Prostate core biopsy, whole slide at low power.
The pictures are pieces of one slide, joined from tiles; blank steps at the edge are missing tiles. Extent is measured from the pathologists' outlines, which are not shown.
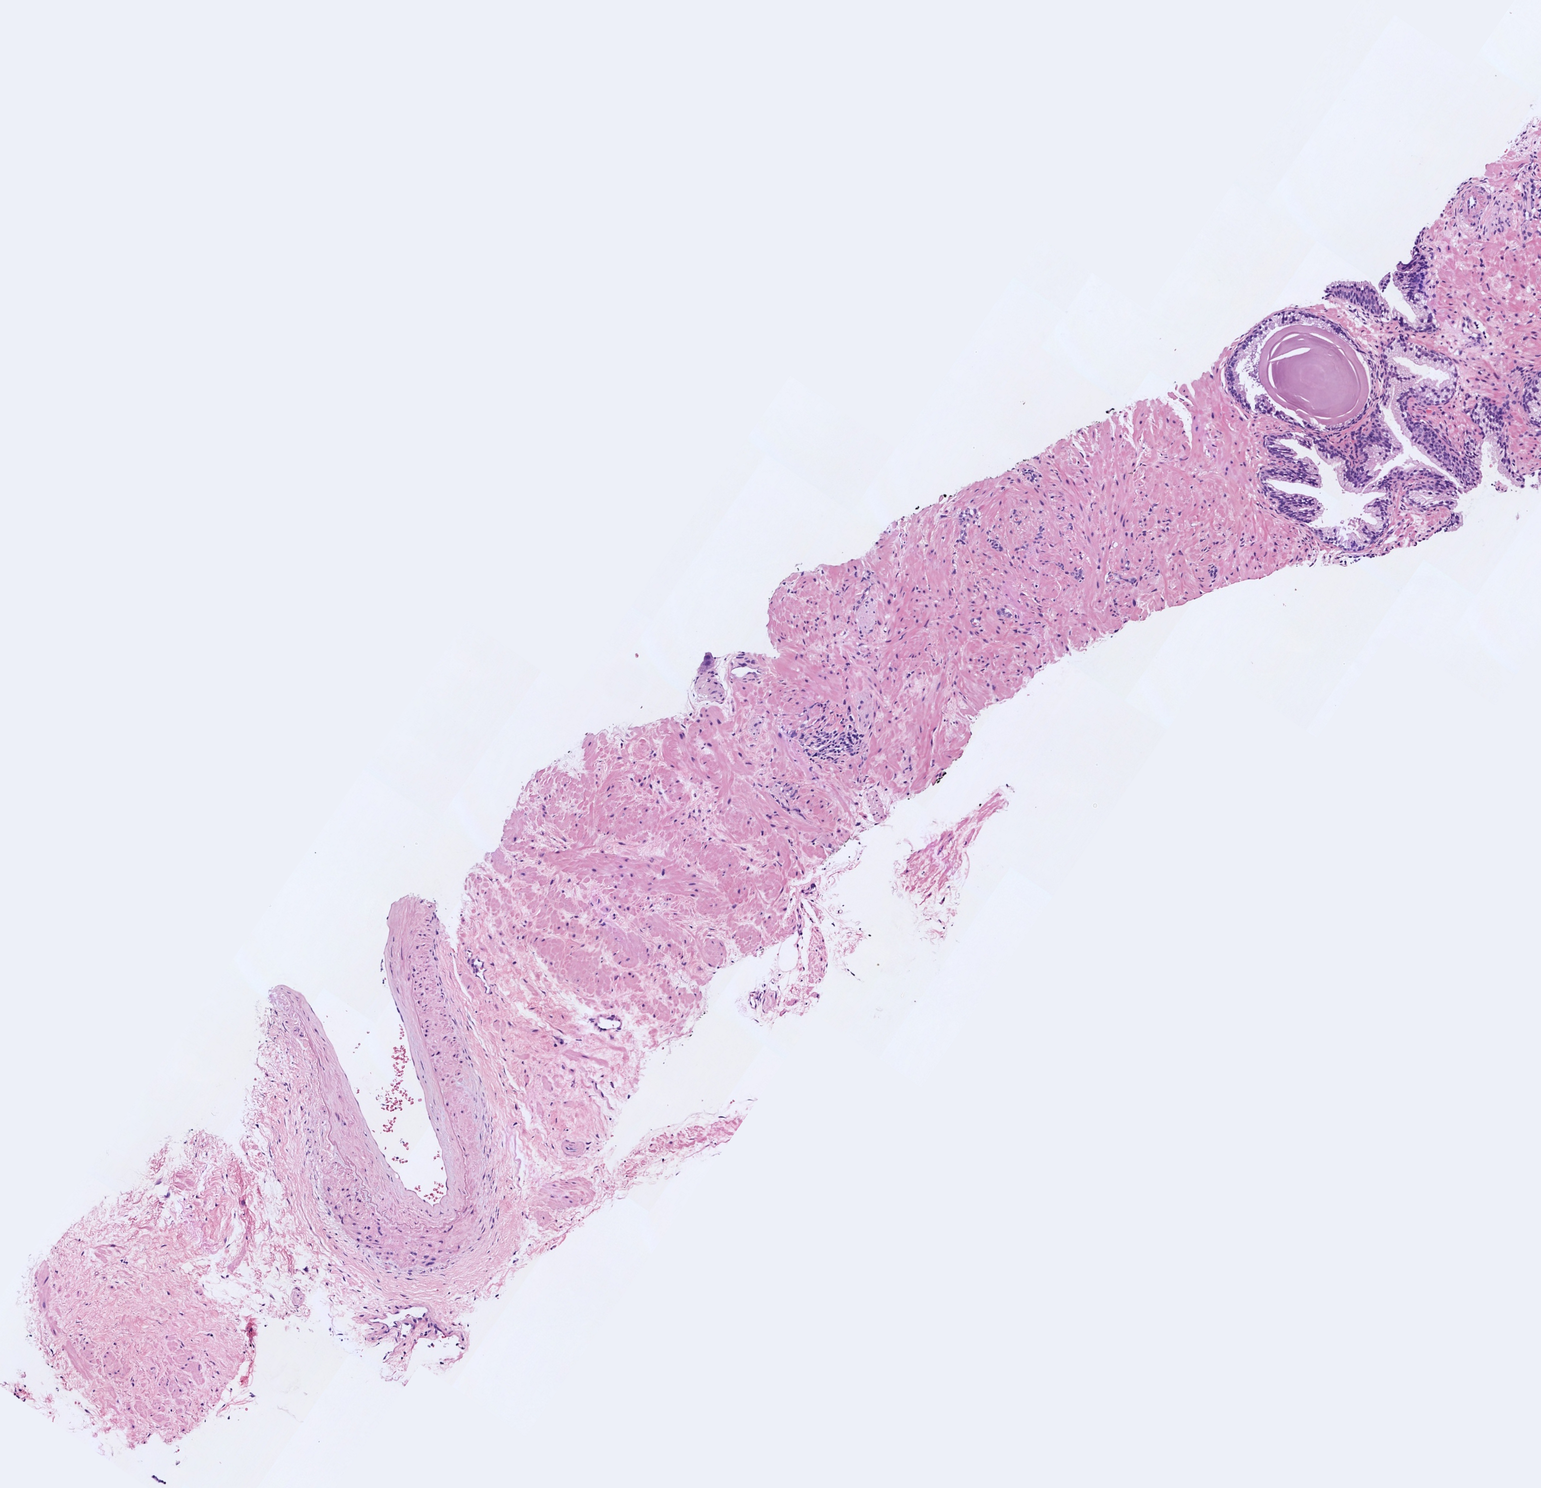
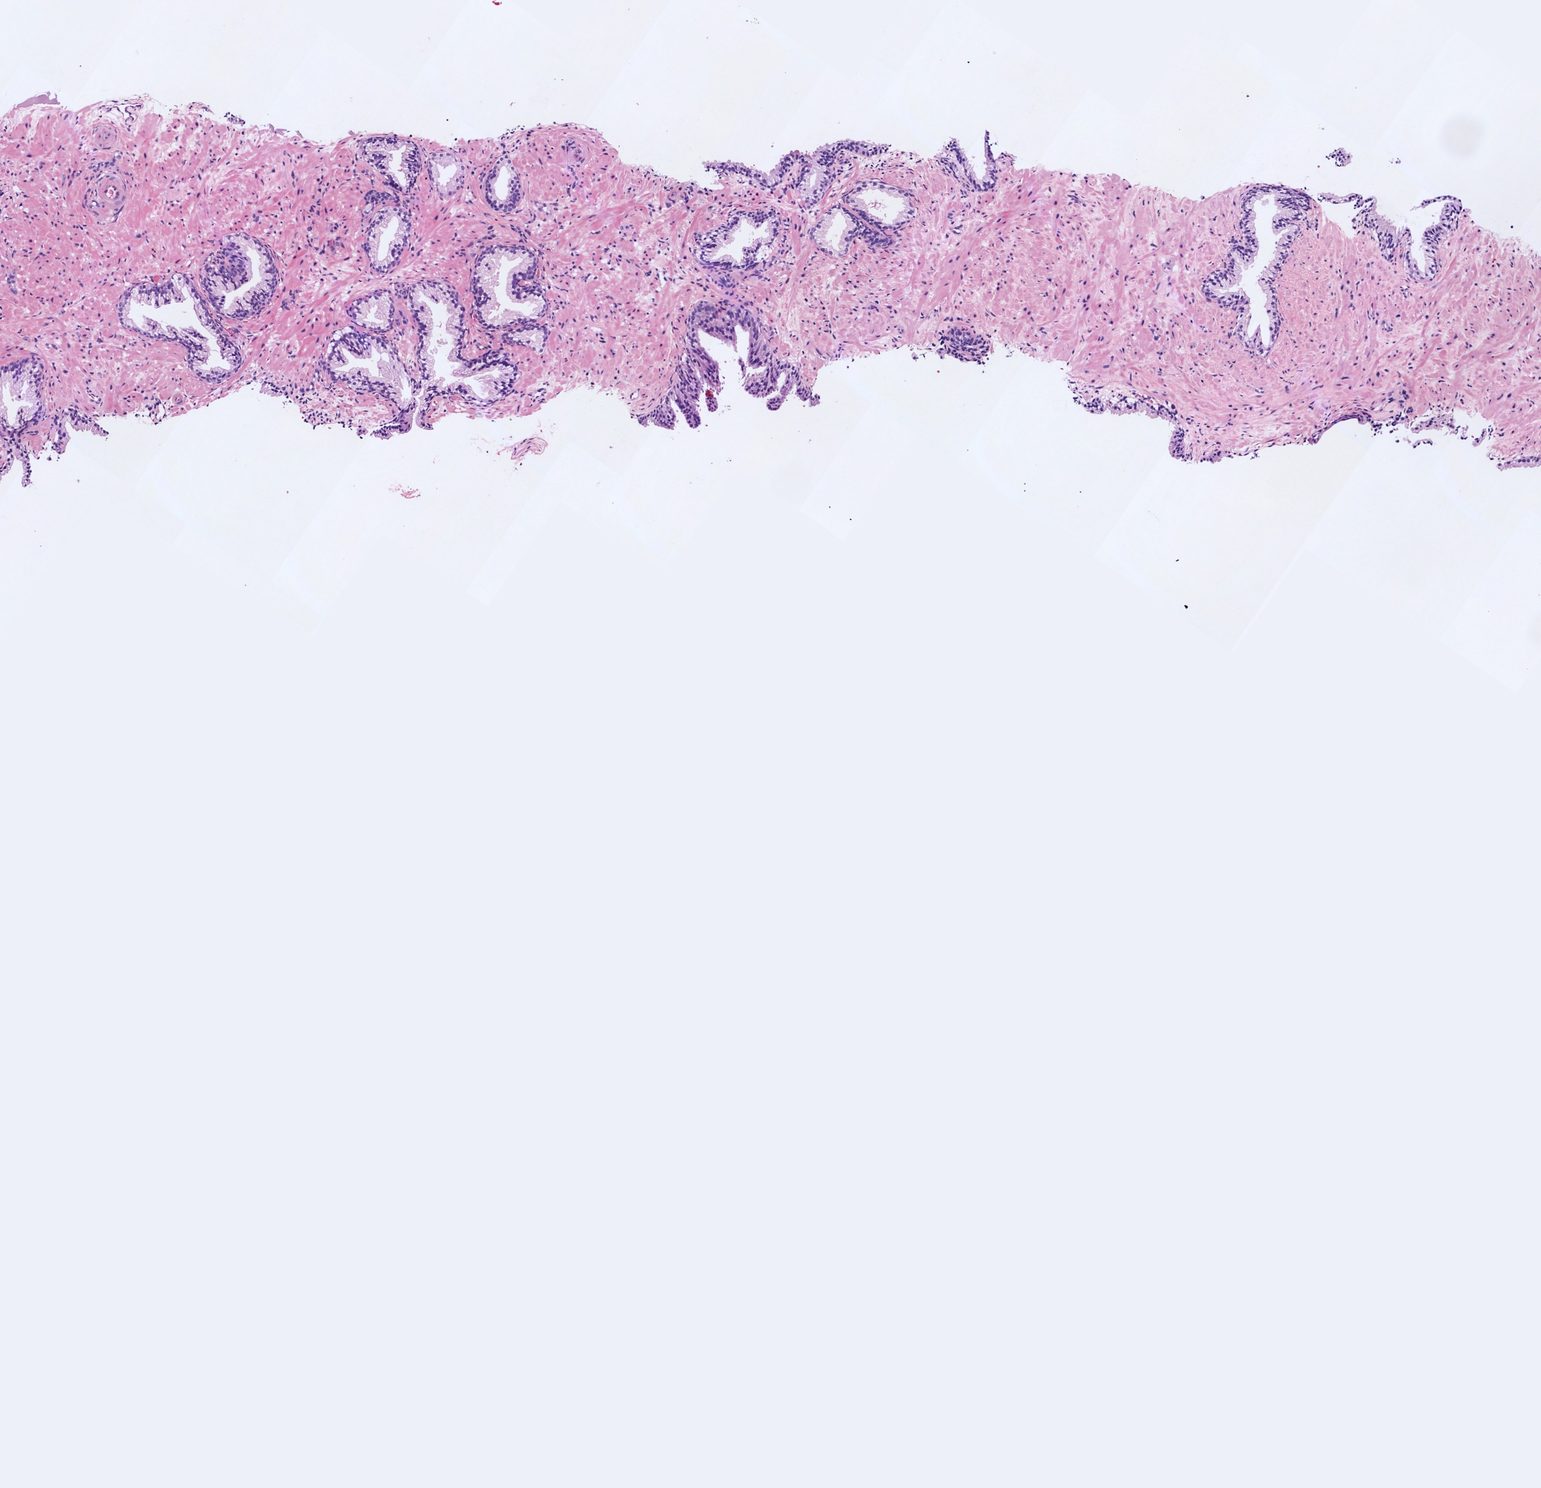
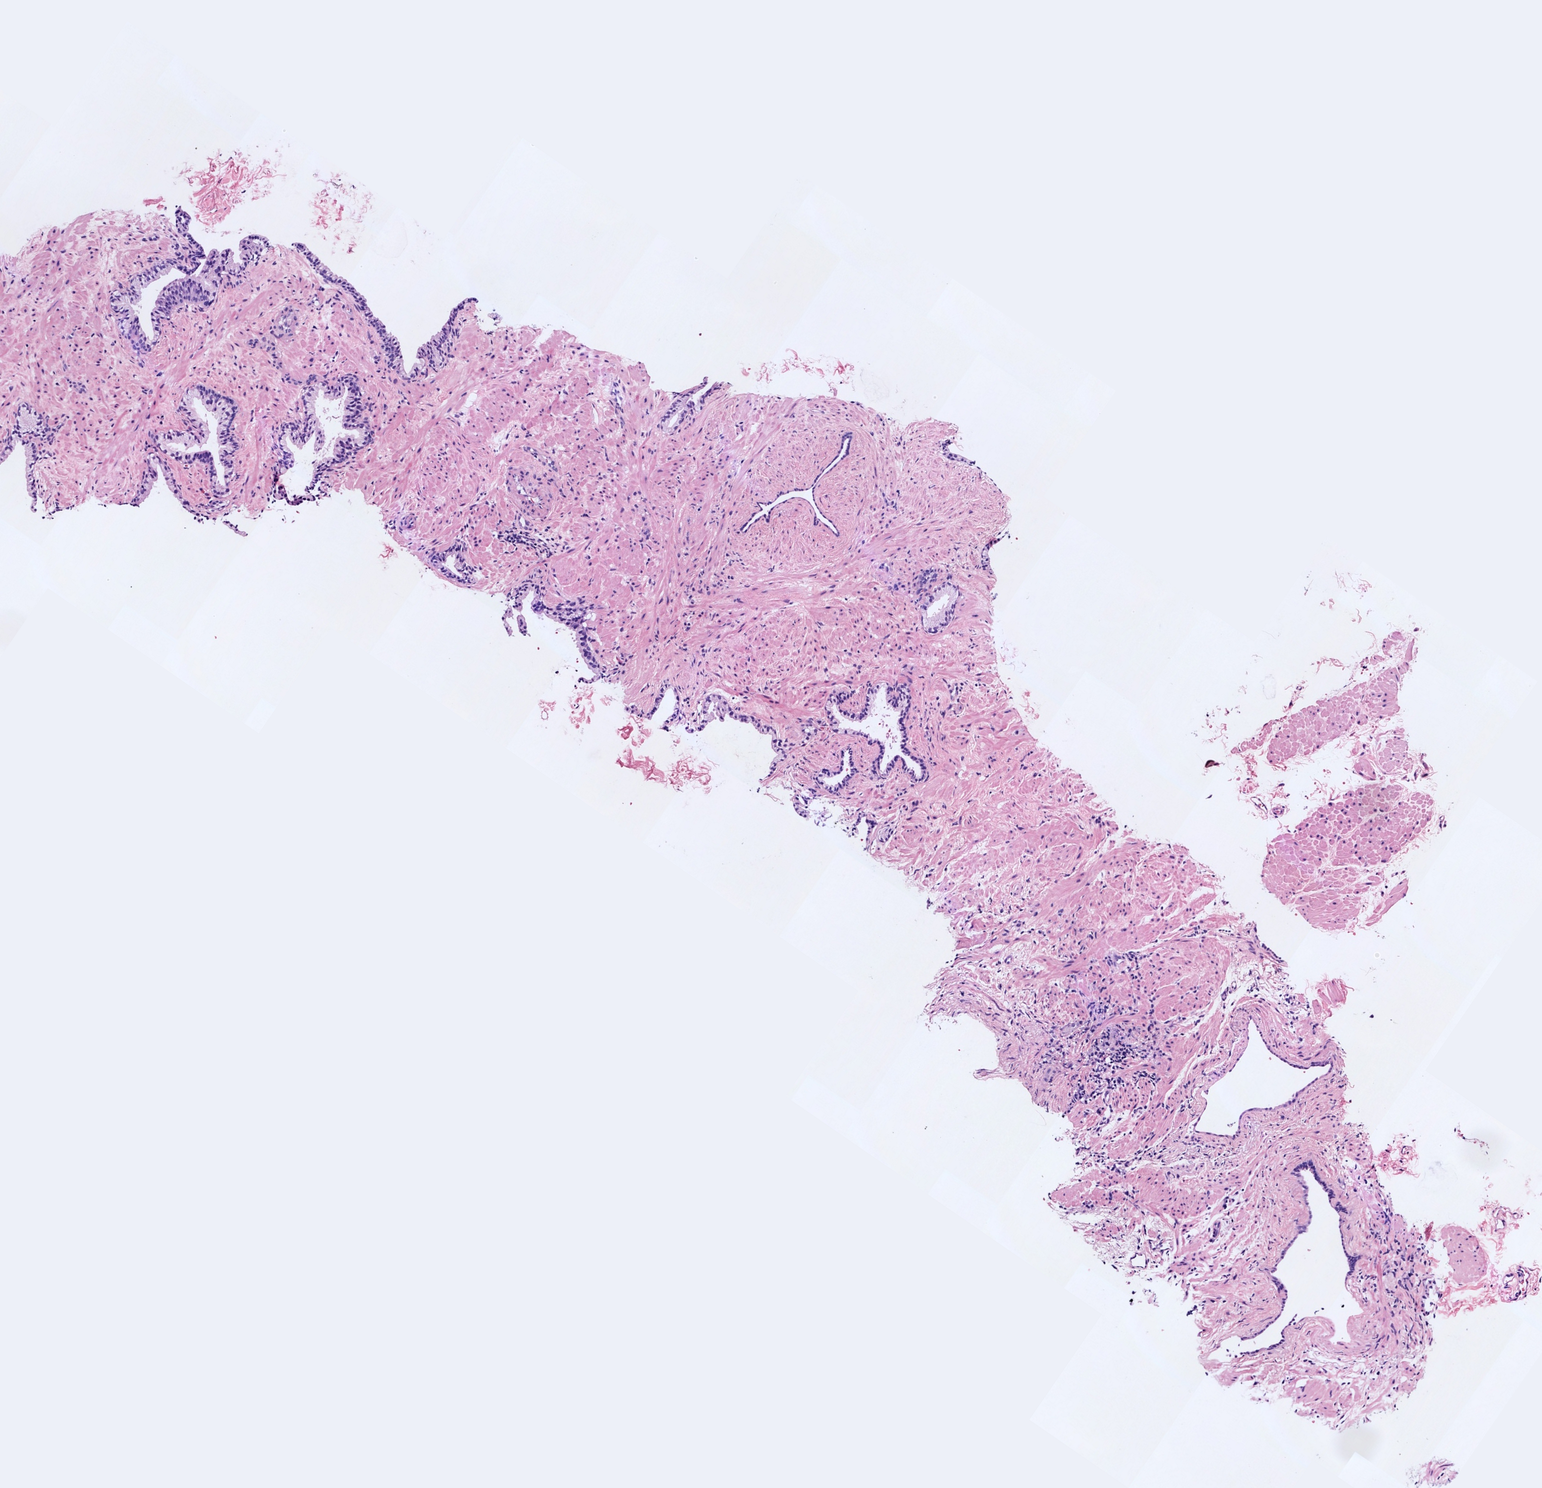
Benign prostatic tissue; no carcinoma.